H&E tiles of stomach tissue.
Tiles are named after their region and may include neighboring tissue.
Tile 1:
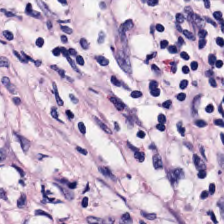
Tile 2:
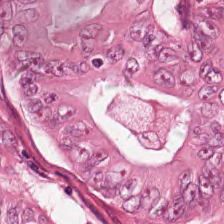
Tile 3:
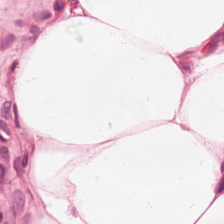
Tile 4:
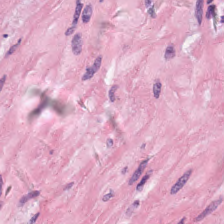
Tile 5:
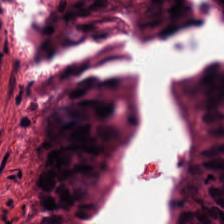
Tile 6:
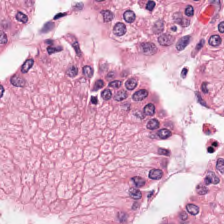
Tile 1: stroma.
Tile 2: tumor epithelium.
Tile 3: adipose tissue.
Tile 4: smooth muscle.
Tile 5: tumor epithelium.
Tile 6: normal gastric mucosa.